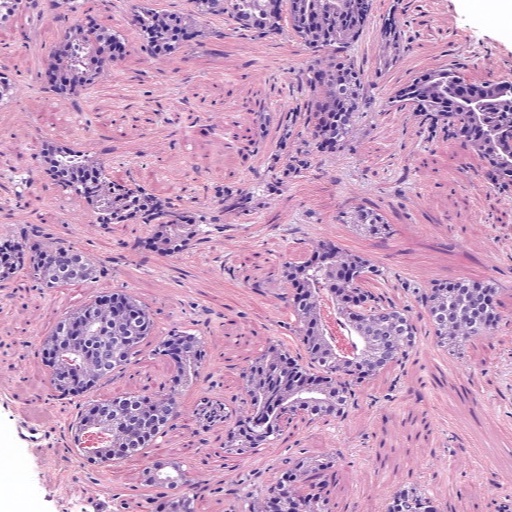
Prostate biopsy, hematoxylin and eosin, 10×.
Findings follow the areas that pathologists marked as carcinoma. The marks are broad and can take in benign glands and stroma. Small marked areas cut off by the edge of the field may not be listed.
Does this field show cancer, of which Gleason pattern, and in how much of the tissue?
Yes: prostatic adenocarcinoma, Gleason patterns 4 and 3.
Pattern 4 in about 45% and pattern 3 in under 5% of the tissue.